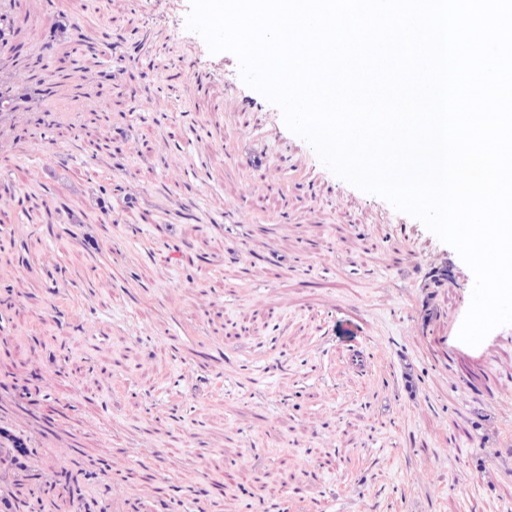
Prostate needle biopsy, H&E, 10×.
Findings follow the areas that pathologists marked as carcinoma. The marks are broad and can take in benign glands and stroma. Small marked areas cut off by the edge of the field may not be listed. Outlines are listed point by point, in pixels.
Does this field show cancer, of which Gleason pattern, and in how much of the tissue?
Yes: adenocarcinoma of the prostate, Gleason pattern 5.
Pattern 5 in under 5% of the tissue.
Pattern 5:
(0, 369) (0, 511) (107, 511) (73, 460) (38, 431) (36, 414)